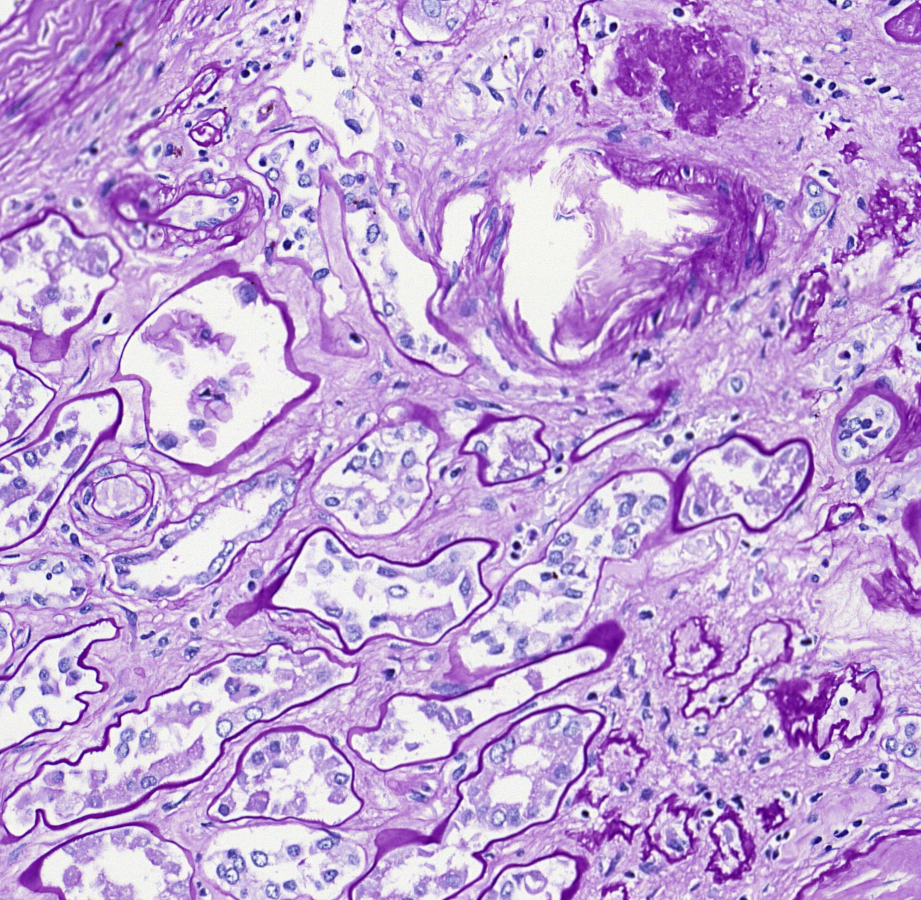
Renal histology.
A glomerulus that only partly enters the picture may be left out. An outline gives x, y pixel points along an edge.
No whole glomerulus in this field.